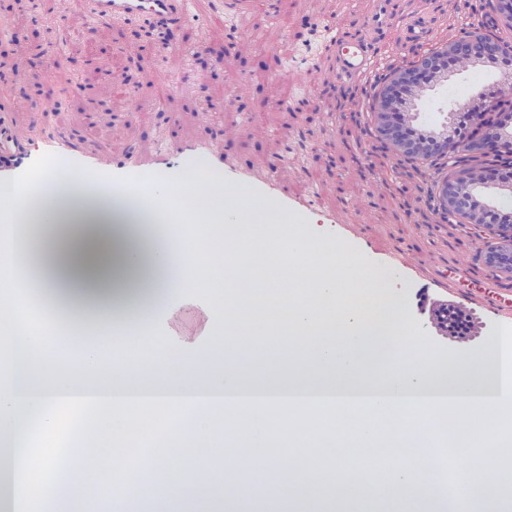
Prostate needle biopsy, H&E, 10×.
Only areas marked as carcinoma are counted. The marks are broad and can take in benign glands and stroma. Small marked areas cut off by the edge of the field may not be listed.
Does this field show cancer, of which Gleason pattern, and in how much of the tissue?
Benign prostatic tissue; no carcinoma.